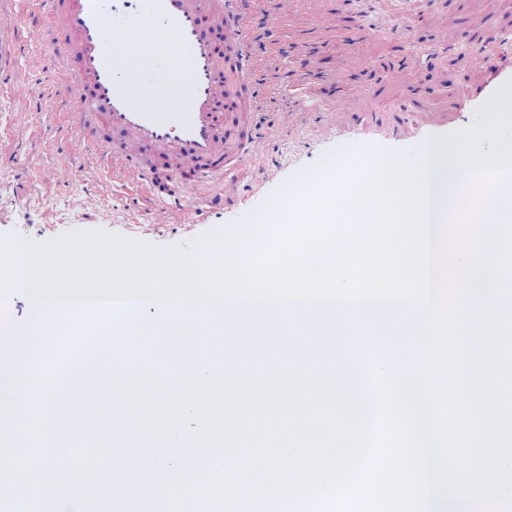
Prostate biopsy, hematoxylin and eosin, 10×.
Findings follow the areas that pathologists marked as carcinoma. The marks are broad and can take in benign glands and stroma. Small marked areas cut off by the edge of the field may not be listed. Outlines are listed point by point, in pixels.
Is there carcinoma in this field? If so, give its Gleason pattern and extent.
Yes: prostatic adenocarcinoma, Gleason pattern 3.
Pattern 3 in under 5% of the tissue.
Pattern 3:
0,9 0,97 6,93 7,87 13,78 13,71 15,69 15,53 7,34 7,17